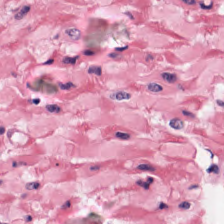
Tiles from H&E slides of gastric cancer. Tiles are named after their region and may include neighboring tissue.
Region of muscle.
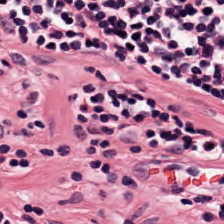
Region of lymphocyte aggregate.
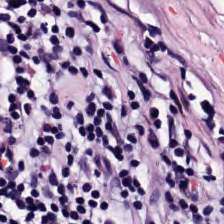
Region of lymphocyte aggregate.
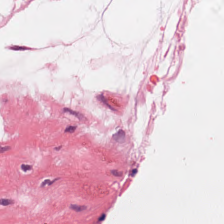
Region of muscle.
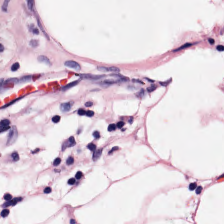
Region of adipose tissue.
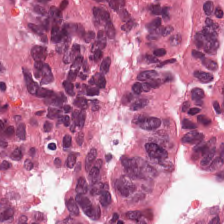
Region of tumor epithelium.
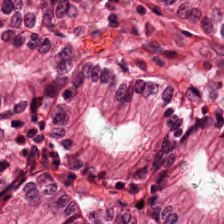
Region of tumor epithelium.
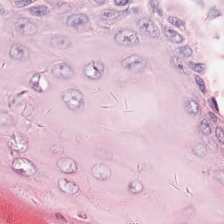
Region of tumor epithelium.